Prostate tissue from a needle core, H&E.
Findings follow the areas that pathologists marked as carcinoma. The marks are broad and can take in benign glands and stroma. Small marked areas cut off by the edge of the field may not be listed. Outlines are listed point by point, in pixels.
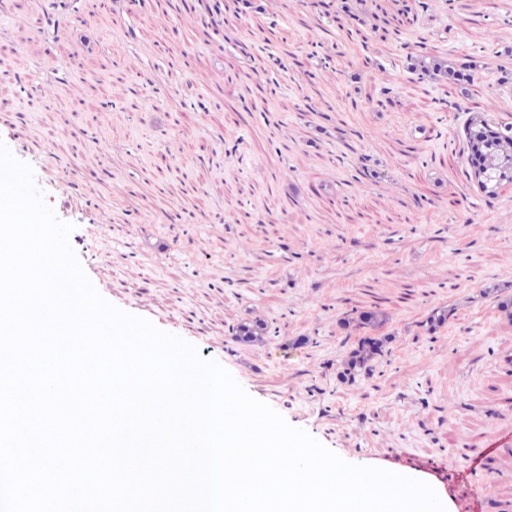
Adenocarcinoma of the prostate, Gleason pattern 5 in about 15% and pattern 4 in under 5% of the tissue.
Pattern 5:
181,0 311,68 374,87 406,113 472,116 475,107 511,116 511,57 432,57 382,26 364,0
511,275 463,284 382,315 371,306 351,306 311,326 275,336 269,332 278,320 257,312 235,315 225,330 234,342 259,345 268,354 301,359 327,350 323,365 335,393 350,394 378,377 410,347 445,342 471,330 482,316 490,316 497,330 511,330
Pattern 4:
467,117 458,134 458,163 465,189 474,199 494,195 501,199 511,192 511,117